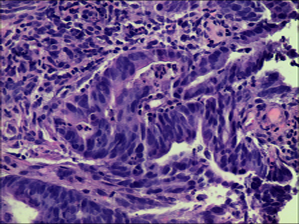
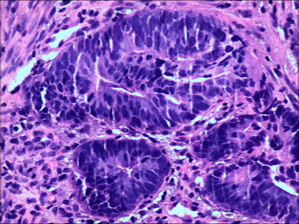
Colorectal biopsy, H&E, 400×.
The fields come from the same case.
Impression: adenocarcinoma.